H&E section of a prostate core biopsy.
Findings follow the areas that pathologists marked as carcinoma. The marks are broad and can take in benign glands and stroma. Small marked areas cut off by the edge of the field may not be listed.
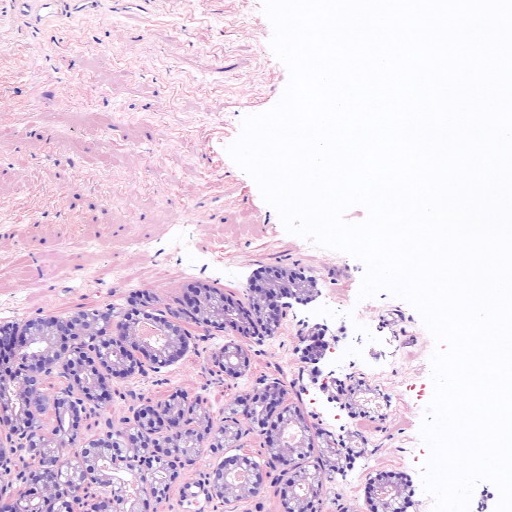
Prostatic adenocarcinoma, Gleason pattern 3 in about 60% of the tissue.